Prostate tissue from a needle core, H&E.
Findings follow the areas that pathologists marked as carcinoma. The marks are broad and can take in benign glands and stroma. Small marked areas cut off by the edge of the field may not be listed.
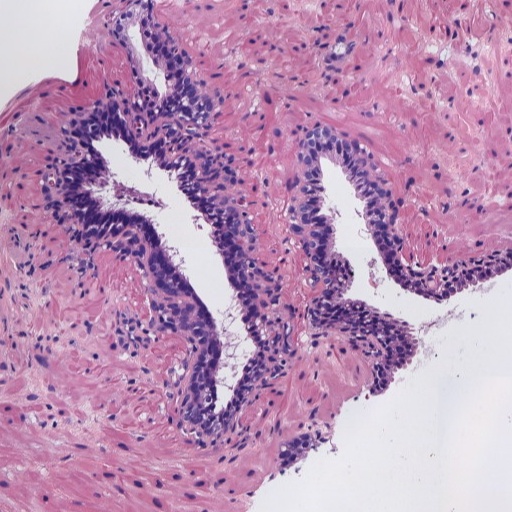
Benign prostatic tissue; no carcinoma.